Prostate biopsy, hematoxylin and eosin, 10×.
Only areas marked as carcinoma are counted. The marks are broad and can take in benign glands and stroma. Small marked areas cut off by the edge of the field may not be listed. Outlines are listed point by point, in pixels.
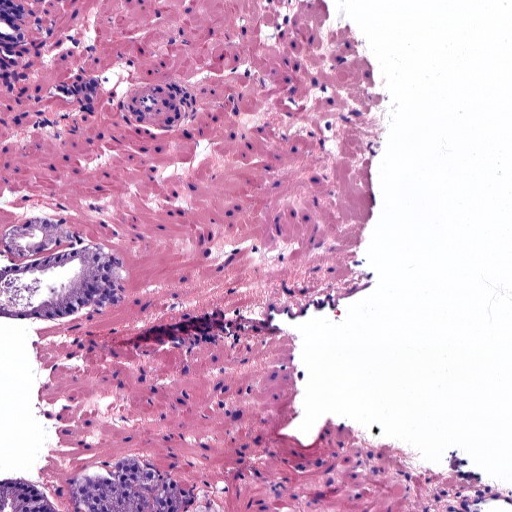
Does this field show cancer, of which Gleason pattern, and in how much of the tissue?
Yes: prostatic adenocarcinoma, Gleason pattern 4.
Pattern 4 in under 5% of the tissue.
Pattern 4:
73,483 73,498 83,511 186,511 193,499 192,493 176,479 132,454 121,454 111,461 111,478 80,474